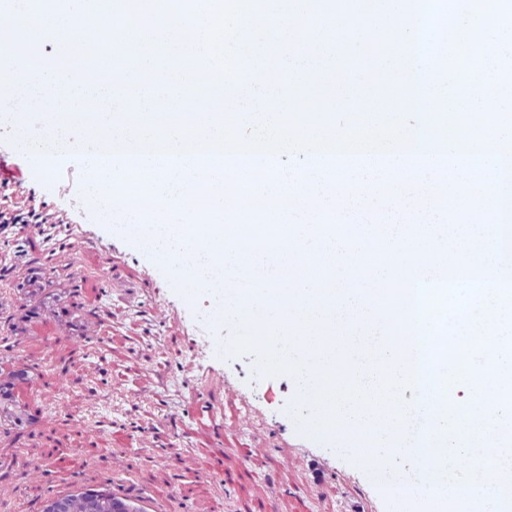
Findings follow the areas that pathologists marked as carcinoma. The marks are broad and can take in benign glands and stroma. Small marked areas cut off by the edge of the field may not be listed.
Prostate tissue from a needle core, H&E.
Adenocarcinoma of the prostate, Gleason pattern 4 in under 5% of the tissue.